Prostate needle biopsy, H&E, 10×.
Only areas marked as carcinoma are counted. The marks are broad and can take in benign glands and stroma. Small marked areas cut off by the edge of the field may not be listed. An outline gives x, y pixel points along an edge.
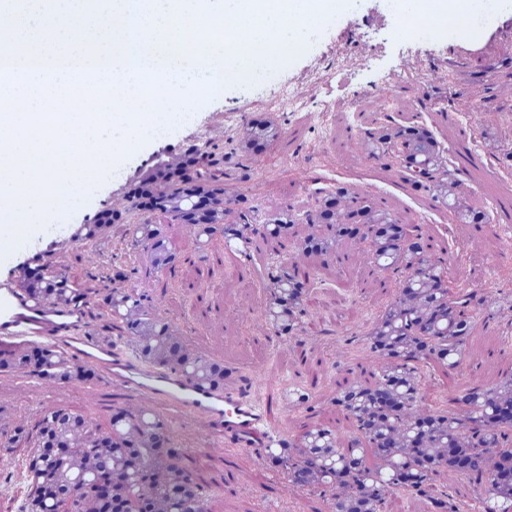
Diagnosis: adenocarcinoma of the prostate
Gleason pattern 4: about 85% of the tissue
No cribriform glands.
Pattern 4:
474,179 418,125 267,119 1,275 0,511 511,511 511,292 480,269